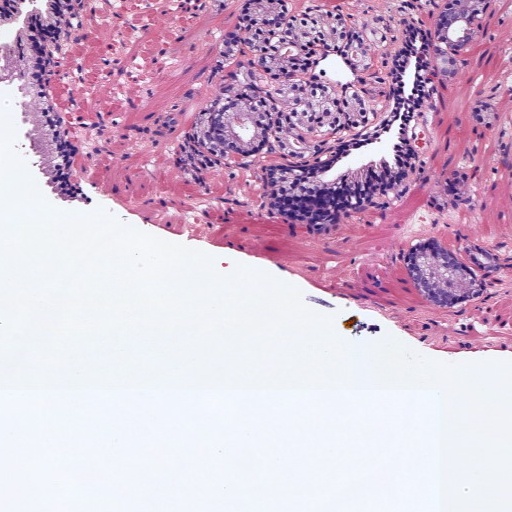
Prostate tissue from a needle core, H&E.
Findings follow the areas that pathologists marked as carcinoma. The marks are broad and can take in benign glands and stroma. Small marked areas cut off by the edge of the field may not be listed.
Diagnosis: prostatic adenocarcinoma
Gleason pattern 4: about 20% of the tissue